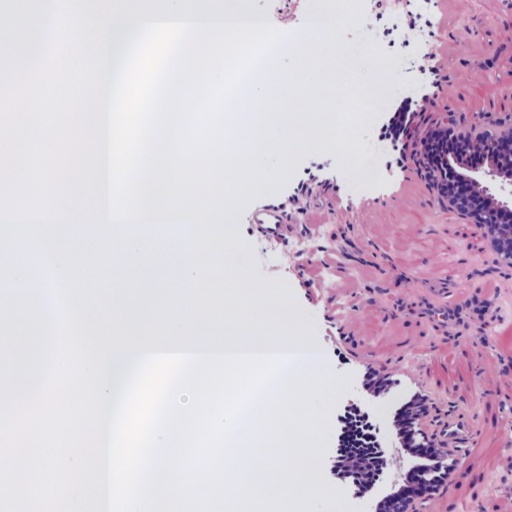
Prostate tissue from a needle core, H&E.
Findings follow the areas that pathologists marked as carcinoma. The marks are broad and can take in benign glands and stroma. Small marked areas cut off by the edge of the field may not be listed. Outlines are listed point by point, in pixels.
No carcinoma. Benign prostate.